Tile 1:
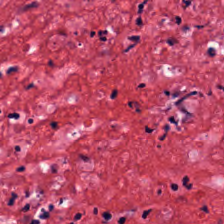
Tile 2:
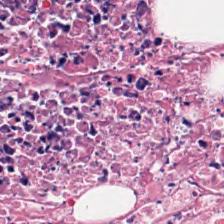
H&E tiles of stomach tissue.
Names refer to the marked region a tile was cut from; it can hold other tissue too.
Tile 1: debris.
Tile 2: debris.